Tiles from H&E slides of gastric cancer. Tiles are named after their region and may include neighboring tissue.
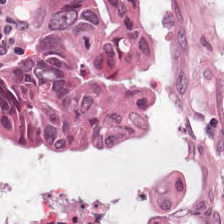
Region of tumor epithelium.
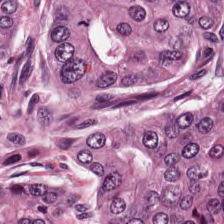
Region of tumor epithelium.
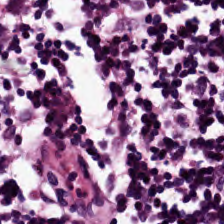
Region of lymphocyte aggregate.
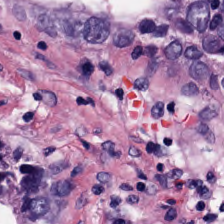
Region of tumor epithelium.
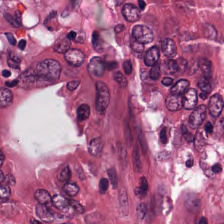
Region of tumor epithelium.
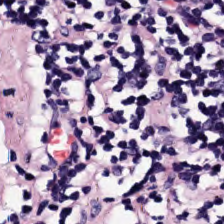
Region of lymphocyte aggregate.